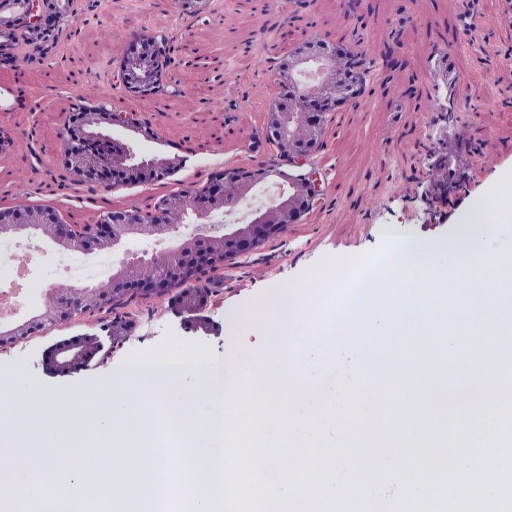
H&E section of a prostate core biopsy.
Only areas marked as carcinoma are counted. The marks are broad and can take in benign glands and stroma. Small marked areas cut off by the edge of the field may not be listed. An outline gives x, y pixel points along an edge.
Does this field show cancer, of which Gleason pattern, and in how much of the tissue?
Yes: prostatic adenocarcinoma, Gleason patterns 3 and 4.
Pattern 3 in about 45% and pattern 4 in about 10% of the tissue.
Pattern 3:
368,50 340,31 318,31 311,0 274,0 281,10 269,51 275,91 250,130 226,139 169,129 111,101 65,111 59,131 76,147 53,162 68,190 139,191 76,218 17,200 0,205 0,250 13,264 13,276 0,286 0,342 67,324 70,333 44,354 44,368 55,372 78,368 104,344 132,300 171,320 195,315 211,294 207,273 217,261 283,226 321,194 326,148 319,115 370,87
0,66 49,55 114,0 0,0
211,0 167,0 171,6 171,19 165,32 131,46 121,72 121,90 129,105 142,100 154,100 165,89 169,77 171,41 182,27 203,14
Pattern 4:
511,0 487,0 475,20 422,42 413,60 409,179 416,215 427,229 460,200 481,156 485,127 461,79 466,59 482,43 503,34 511,38